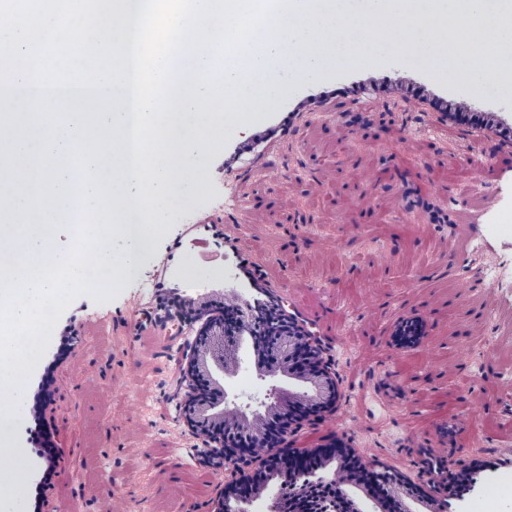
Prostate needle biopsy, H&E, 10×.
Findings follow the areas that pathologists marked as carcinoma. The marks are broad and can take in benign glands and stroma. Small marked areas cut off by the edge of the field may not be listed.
No carcinoma. Benign prostate.